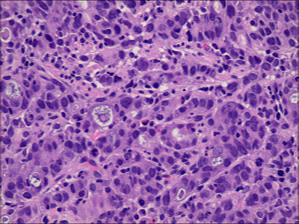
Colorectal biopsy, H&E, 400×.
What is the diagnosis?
Adenocarcinoma.